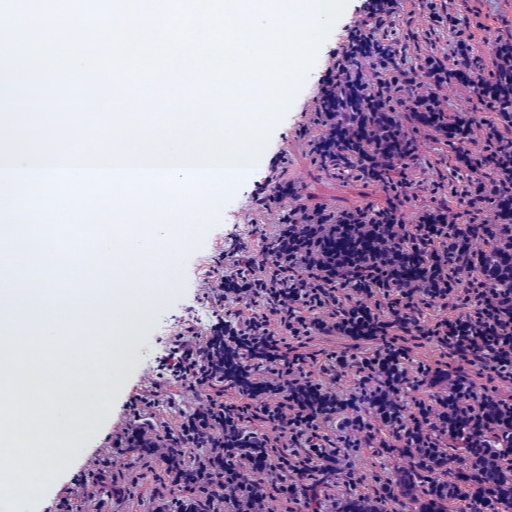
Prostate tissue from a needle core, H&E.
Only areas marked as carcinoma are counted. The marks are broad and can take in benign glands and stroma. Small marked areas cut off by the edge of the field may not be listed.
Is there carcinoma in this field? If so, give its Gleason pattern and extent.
Yes: adenocarcinoma of the prostate, Gleason pattern 5.
Pattern 5 in nearly all of the tissue.